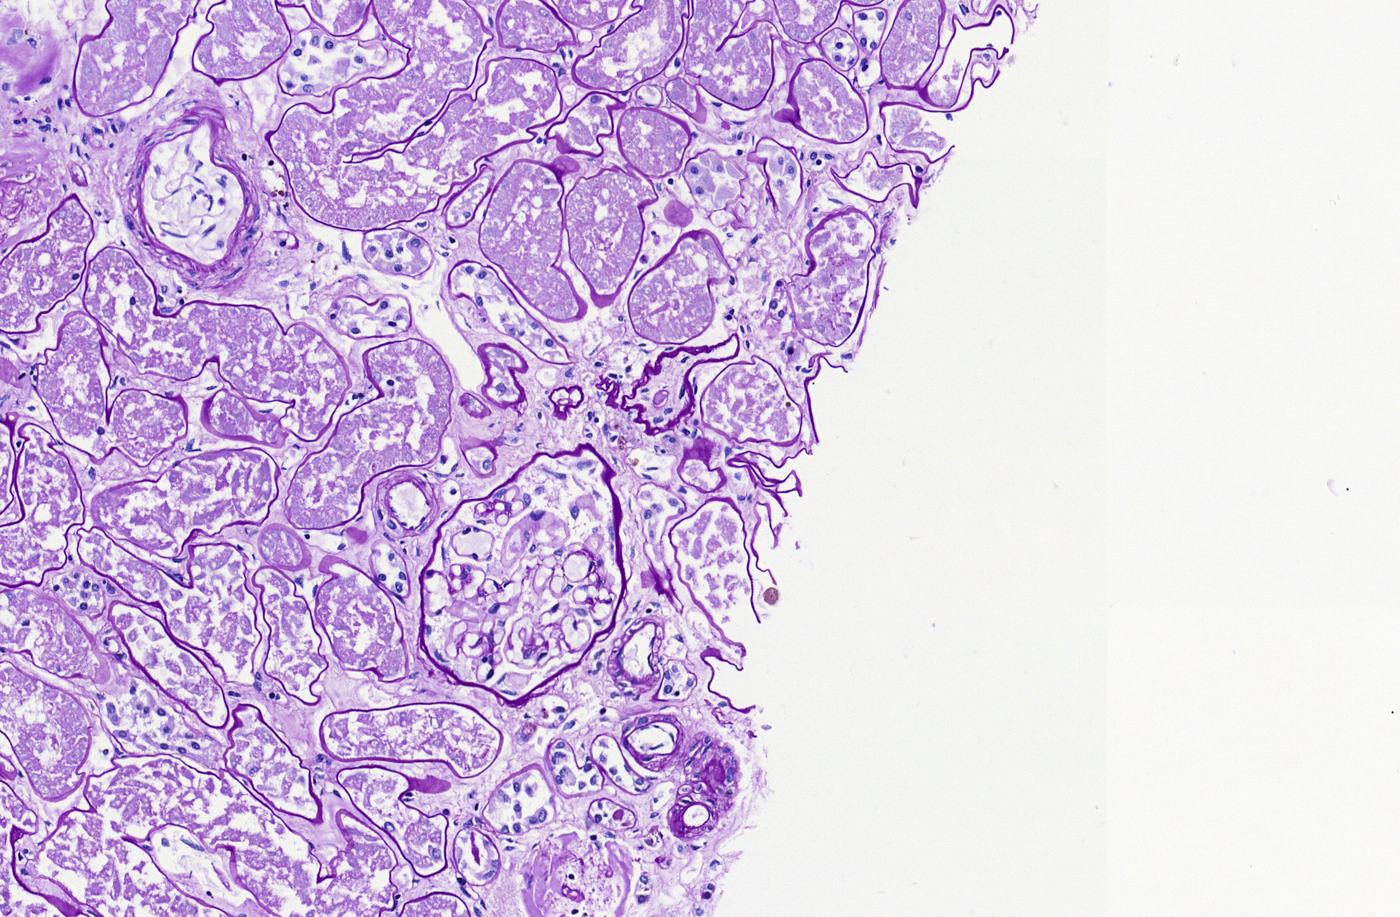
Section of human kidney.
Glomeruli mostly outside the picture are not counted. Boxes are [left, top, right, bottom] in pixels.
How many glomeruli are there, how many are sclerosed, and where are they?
2 glomeruli, none sclerotic.
Non-sclerosed:
- [126, 110, 263, 284]
- [422, 450, 616, 701]